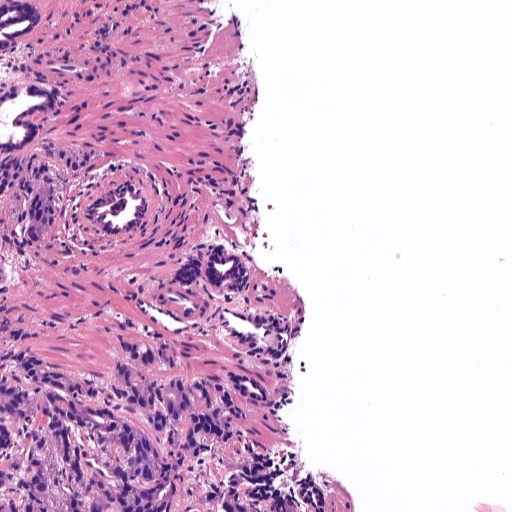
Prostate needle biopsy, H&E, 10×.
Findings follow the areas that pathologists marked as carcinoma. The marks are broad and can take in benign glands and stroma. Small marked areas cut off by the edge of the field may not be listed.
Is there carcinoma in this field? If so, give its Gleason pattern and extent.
Yes: adenocarcinoma of the prostate, Gleason pattern 4.
Pattern 4 in about 35% of the tissue.
No cribriform glands.